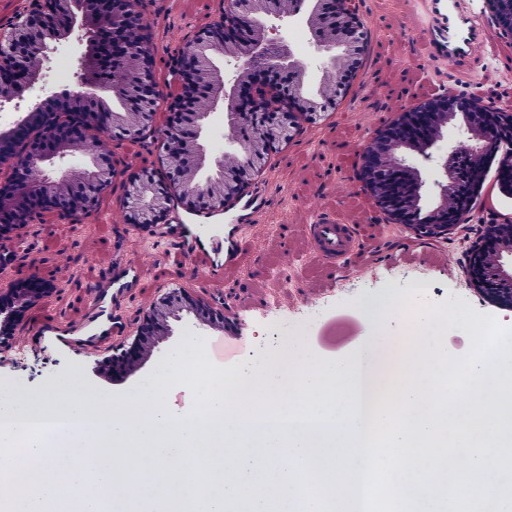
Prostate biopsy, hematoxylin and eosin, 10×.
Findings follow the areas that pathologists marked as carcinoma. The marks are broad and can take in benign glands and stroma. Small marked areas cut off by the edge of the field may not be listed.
Benign prostatic tissue; no carcinoma.